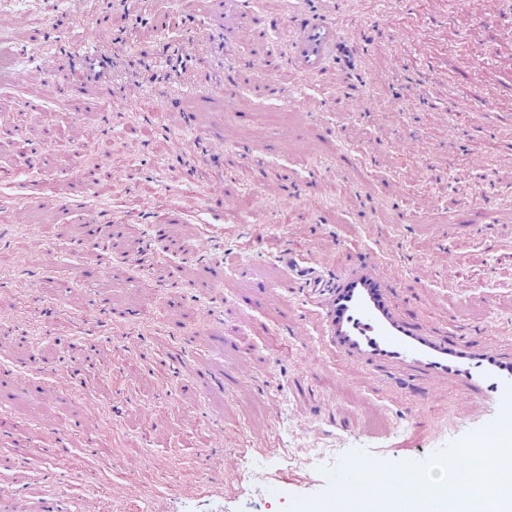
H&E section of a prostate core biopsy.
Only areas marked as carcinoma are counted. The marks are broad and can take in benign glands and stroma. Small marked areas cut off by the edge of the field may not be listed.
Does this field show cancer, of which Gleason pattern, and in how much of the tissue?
No carcinoma. Benign prostate.